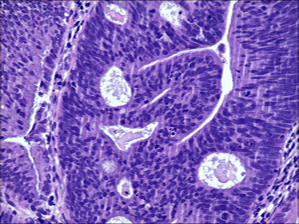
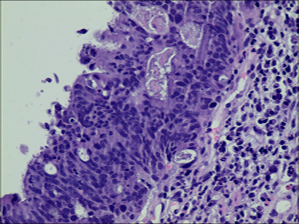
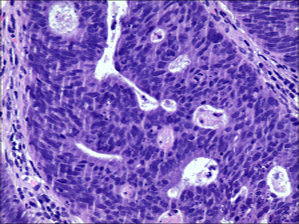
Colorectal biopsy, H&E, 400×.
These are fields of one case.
The findings are those of adenocarcinoma.